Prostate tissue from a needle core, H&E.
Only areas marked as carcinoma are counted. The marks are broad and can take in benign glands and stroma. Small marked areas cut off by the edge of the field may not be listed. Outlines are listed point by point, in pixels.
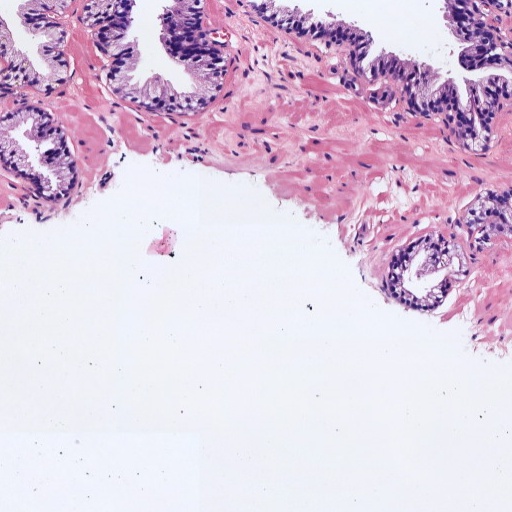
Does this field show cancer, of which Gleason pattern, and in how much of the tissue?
No carcinoma. Benign prostate.